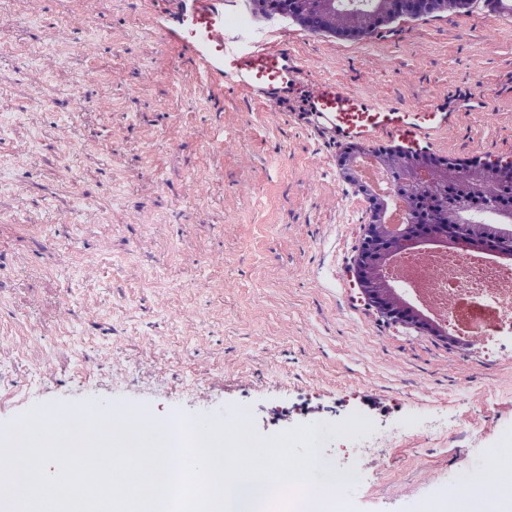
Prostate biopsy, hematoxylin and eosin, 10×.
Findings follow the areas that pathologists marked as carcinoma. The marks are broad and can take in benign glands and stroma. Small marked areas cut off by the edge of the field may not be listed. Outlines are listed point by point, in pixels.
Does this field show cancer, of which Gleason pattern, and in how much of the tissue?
Yes: prostatic adenocarcinoma, Gleason pattern 4.
Pattern 4 in about 15% of the tissue.
Pattern 4:
(250, 0) (263, 11) (293, 19) (299, 26) (323, 37) (363, 33) (420, 14) (444, 13) (458, 7) (484, 9) (511, 18) (511, 0)
(336, 155) (334, 170) (369, 207) (343, 265) (369, 317) (423, 348) (511, 354) (511, 149)